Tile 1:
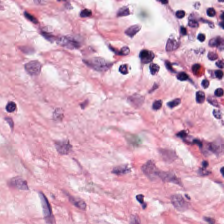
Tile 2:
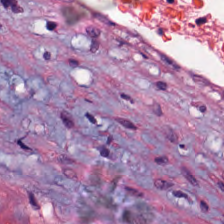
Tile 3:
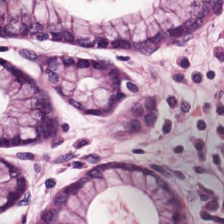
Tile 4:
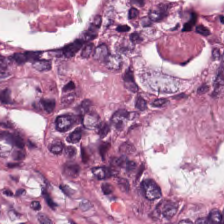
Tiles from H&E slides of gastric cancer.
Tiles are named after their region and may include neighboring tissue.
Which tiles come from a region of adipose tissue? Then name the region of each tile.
None of them.
Tile 1: stroma.
Tile 2: stroma.
Tile 3: normal mucosa.
Tile 4: tumor epithelium.